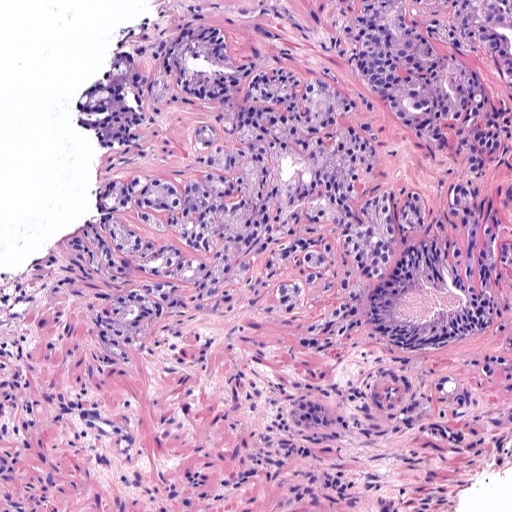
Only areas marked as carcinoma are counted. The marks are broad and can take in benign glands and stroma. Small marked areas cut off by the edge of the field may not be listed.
Prostate needle biopsy, H&E, 10×.
Adenocarcinoma of the prostate, Gleason pattern 4 in about 35% and pattern 5 in under 5% of the tissue.